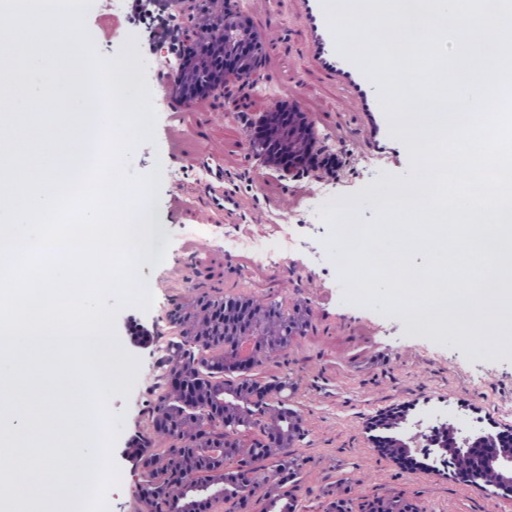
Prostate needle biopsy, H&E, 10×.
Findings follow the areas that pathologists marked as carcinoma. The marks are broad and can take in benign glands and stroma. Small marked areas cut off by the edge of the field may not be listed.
Diagnosis: adenocarcinoma of the prostate
Gleason pattern 4: about 55% of the tissue
Cribriform pattern: absent.